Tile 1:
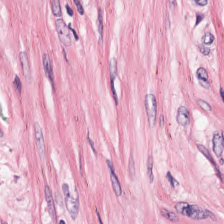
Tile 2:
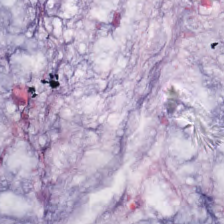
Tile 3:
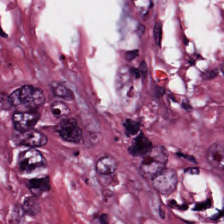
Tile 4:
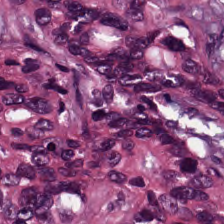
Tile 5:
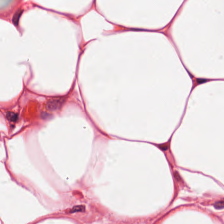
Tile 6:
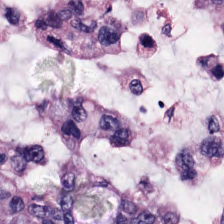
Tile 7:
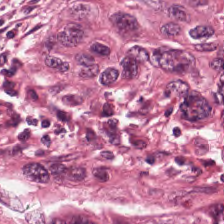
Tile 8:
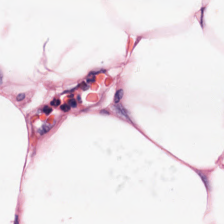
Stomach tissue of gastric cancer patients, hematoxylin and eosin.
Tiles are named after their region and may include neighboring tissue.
Tile 1: muscle.
Tile 2: mucus.
Tile 3: tumor epithelium.
Tile 4: tumor epithelium.
Tile 5: adipose tissue.
Tile 6: tumor epithelium.
Tile 7: tumor epithelium.
Tile 8: adipose tissue.